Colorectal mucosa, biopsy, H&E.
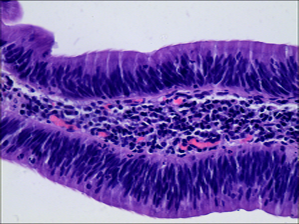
Impression: low-grade intraepithelial neoplasia.